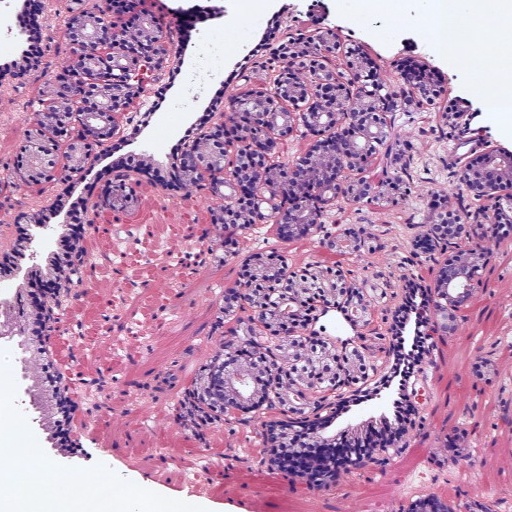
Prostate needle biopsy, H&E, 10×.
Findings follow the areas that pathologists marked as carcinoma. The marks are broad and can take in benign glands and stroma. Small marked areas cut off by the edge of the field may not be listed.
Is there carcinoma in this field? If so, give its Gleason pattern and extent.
Yes: adenocarcinoma, Gleason pattern 4.
Pattern 4 in about 20% of the tissue.
No cribriform glands.